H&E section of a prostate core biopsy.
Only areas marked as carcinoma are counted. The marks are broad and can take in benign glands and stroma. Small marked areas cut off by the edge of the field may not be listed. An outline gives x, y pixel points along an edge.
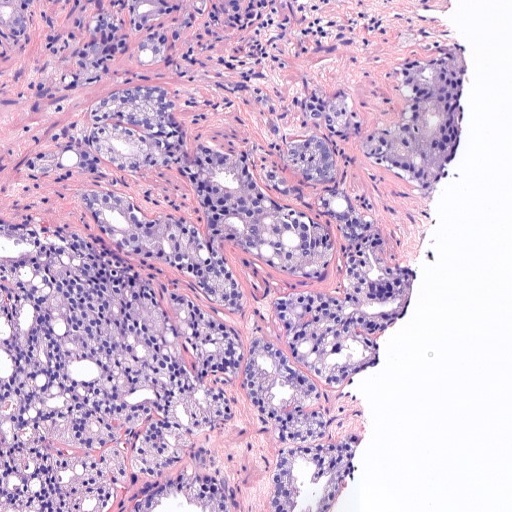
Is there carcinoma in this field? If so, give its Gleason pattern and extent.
Yes: adenocarcinoma, Gleason pattern 4.
Pattern 4 in about 55% of the tissue.
Cribriform glands are present.
Pattern 4:
(325, 143) (294, 135) (247, 167) (187, 146) (165, 87) (140, 83) (87, 105) (95, 161) (118, 176) (177, 172) (201, 230) (149, 219) (106, 184) (76, 197) (108, 246) (43, 217) (0, 215) (0, 242) (10, 243) (0, 253) (0, 511) (101, 511) (117, 487) (177, 470) (198, 438) (217, 435) (209, 377) (237, 375) (280, 447) (327, 437) (332, 392) (376, 361) (415, 285) (385, 227) (336, 191); excluding (126, 259) (129, 258) (139, 262) (169, 266) (172, 269) (180, 272) (192, 287) (192, 296) (190, 298) (185, 298) (170, 292) (166, 295) (166, 300) (171, 310) (169, 311) (157, 298) (154, 298) (143, 291) (141, 280) (133, 272) (131, 265)